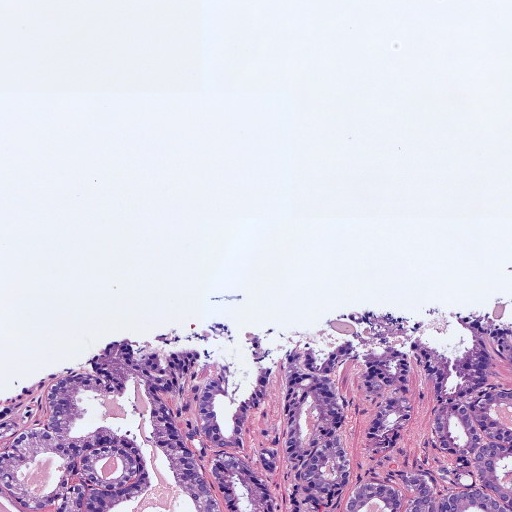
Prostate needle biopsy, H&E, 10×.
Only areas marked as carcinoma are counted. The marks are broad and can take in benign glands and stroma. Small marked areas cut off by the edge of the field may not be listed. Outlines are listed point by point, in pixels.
Prostatic adenocarcinoma, Gleason pattern 3 in nearly all of the tissue.
Pattern 3:
(511, 313) (111, 338) (0, 395) (0, 511) (511, 511)